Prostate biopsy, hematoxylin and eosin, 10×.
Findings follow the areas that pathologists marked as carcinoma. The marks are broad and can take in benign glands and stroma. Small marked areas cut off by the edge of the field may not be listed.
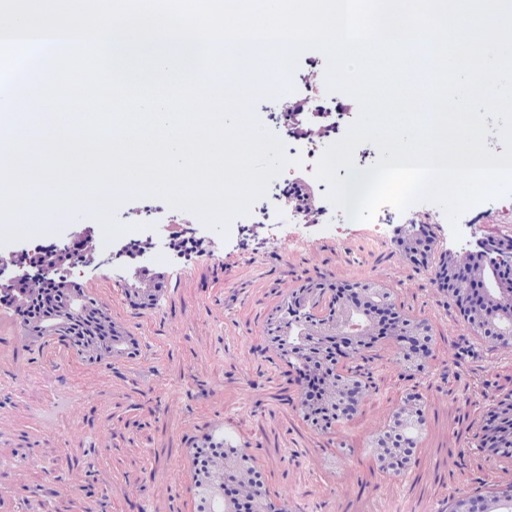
Diagnosis: adenocarcinoma
Gleason pattern 4: about 55% of the tissue
Cribriform glands are present.